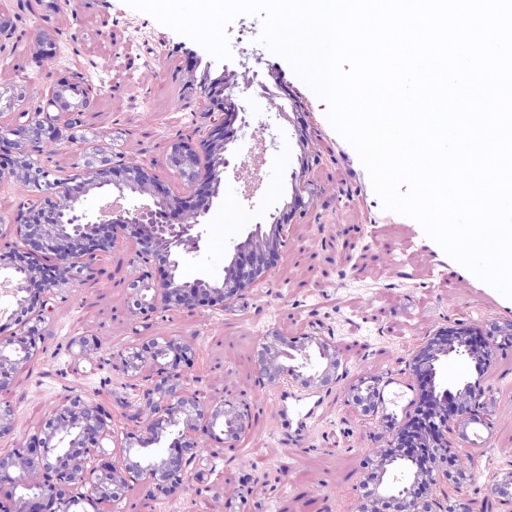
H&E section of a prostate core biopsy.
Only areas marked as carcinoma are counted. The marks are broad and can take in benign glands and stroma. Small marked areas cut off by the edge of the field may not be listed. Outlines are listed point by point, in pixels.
Prostatic adenocarcinoma, Gleason pattern 4 in about 25% of the tissue.
Pattern 4:
0,341 0,511 113,510 145,484 179,480 200,492 221,477 224,466 202,444 205,411 180,392 180,376 199,359 190,338 167,333 108,352 88,332 44,347 56,328 44,314
48,28 30,35 25,81 15,87 0,83 0,247 20,232 23,206 78,176 125,165 139,146 137,135 125,128 76,131 97,105 98,88 83,69 61,56